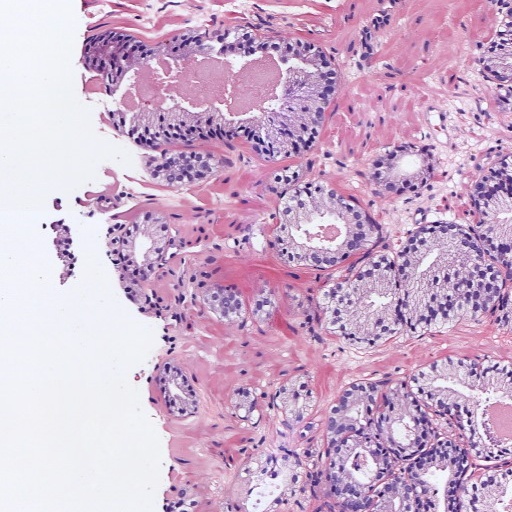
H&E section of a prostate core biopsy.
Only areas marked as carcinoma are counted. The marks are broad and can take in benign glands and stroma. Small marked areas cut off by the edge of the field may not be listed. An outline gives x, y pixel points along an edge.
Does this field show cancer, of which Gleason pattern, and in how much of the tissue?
Yes: adenocarcinoma, Gleason pattern 3.
Pattern 3 in nearly all of the tissue.
Pattern 3:
55,194 49,200 50,219 43,220 38,226 49,232 49,242 57,260 56,282 63,287 76,275 80,258 75,251 73,227 64,217 64,200
77,0 78,91 138,171 72,202 159,322 130,377 164,433 159,511 511,511 511,0